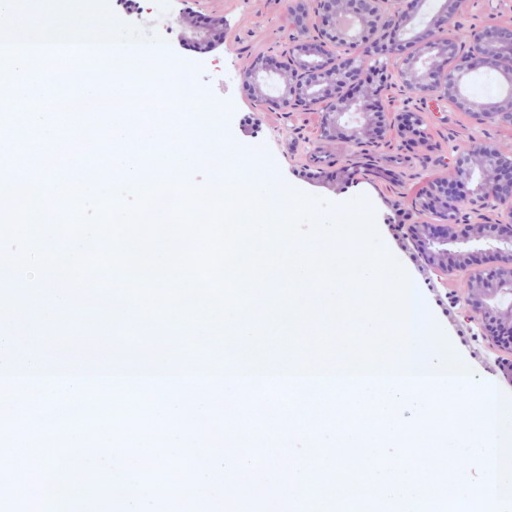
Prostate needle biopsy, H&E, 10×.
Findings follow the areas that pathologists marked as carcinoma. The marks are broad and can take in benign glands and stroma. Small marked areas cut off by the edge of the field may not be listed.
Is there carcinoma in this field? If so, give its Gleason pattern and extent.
Yes: adenocarcinoma of the prostate, Gleason pattern 3.
Pattern 3 in about 85% of the tissue.